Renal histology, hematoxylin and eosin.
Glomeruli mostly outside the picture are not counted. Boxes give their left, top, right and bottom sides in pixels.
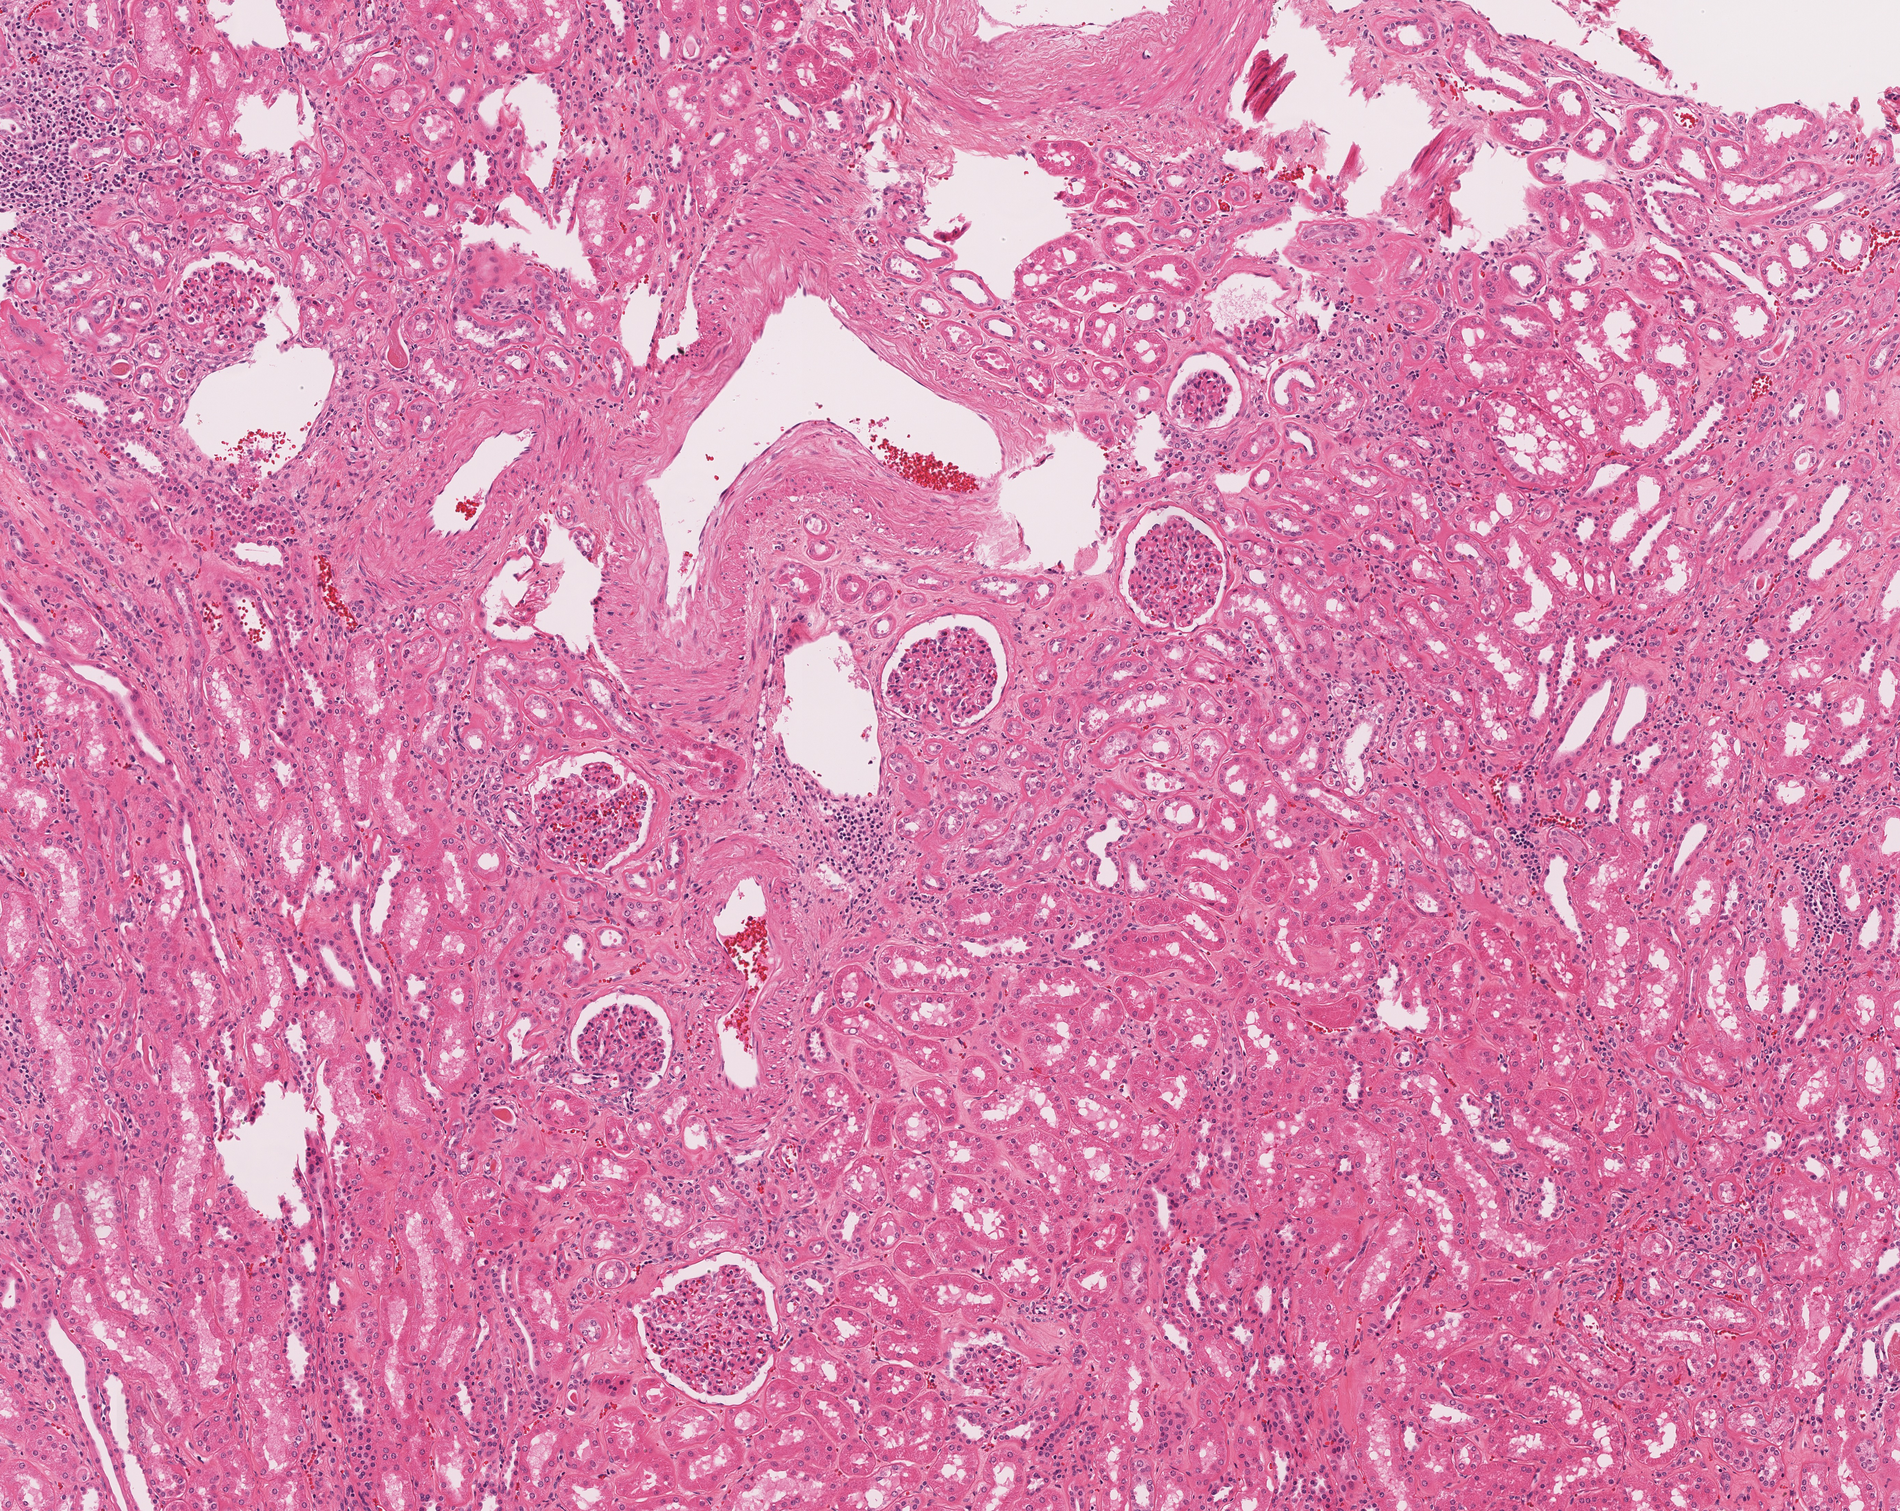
Normal glomerulus: left=168, top=243, right=306, bottom=355
Normal glomerulus: left=524, top=745, right=666, bottom=877
Normal glomerulus: left=566, top=982, right=680, bottom=1101
Normal glomerulus: left=628, top=1245, right=796, bottom=1411
Normal glomerulus: left=871, top=604, right=1016, bottom=736
Normal glomerulus: left=942, top=1330, right=1034, bottom=1437
Normal glomerulus: left=1106, top=498, right=1236, bottom=638
Normal glomerulus: left=1161, top=348, right=1251, bottom=436
8 glomeruli, none sclerosed.